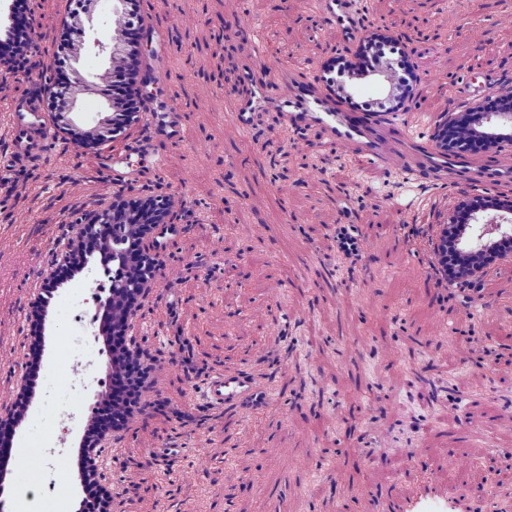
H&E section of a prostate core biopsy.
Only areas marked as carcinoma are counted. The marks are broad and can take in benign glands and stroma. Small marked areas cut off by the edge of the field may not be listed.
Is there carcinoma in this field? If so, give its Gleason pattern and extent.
No carcinoma. Benign prostate.